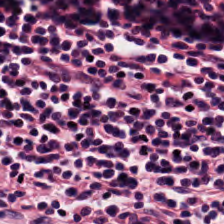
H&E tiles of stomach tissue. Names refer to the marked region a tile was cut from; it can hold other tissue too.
Region of lymphocyte aggregate.
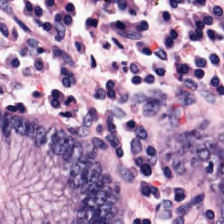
Region of normal gastric mucosa.
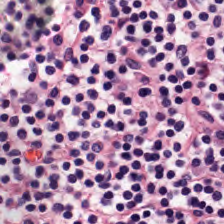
Region of lymphocyte aggregate.
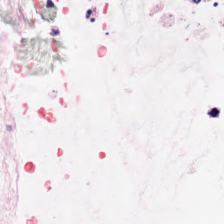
Region of mucin.
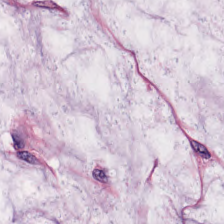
Region of mucin.
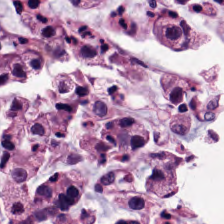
Region of tumor epithelium.